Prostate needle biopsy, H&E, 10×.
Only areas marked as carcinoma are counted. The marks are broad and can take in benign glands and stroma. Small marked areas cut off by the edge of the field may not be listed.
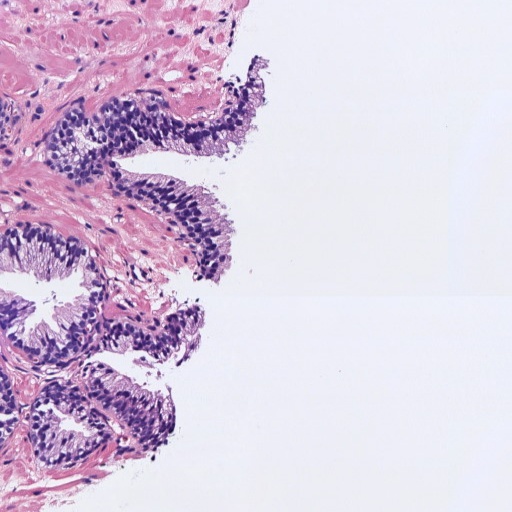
Benign prostatic tissue; no carcinoma.